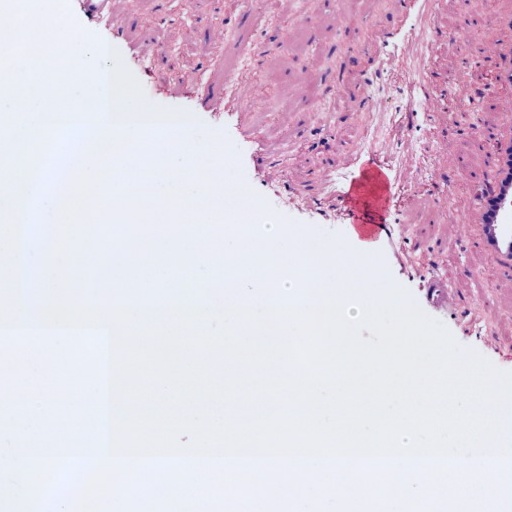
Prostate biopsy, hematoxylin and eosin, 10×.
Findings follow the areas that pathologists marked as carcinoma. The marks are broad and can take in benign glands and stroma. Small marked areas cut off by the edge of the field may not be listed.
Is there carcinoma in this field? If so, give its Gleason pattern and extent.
No carcinoma. Benign prostate.